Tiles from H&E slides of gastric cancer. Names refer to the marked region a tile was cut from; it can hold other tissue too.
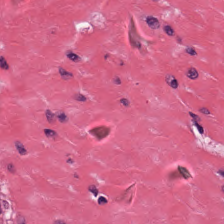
Region of smooth muscle.
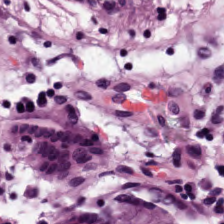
Region of tumor epithelium.
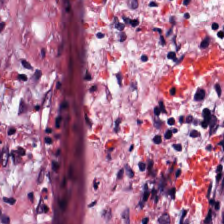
Region of debris.
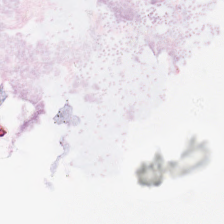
Region of mucin.